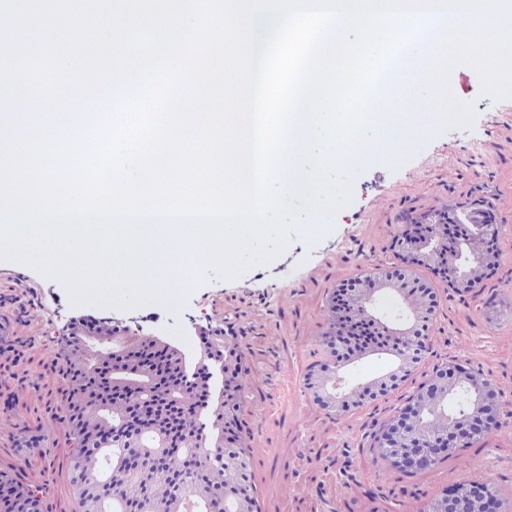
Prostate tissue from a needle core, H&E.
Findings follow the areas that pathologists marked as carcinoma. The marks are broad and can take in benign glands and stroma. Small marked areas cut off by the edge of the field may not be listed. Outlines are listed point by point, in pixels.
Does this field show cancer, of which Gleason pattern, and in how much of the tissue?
Yes: adenocarcinoma, Gleason pattern 4.
Pattern 4 in about 70% of the tissue.
There is a cribriform component.
Pattern 4:
(0, 303) (0, 511) (61, 511) (55, 436) (27, 419) (22, 384) (41, 343) (22, 317)
(61, 323) (44, 355) (44, 394) (61, 427) (71, 511) (264, 511) (248, 443) (248, 323) (204, 327) (204, 374) (191, 383) (150, 330) (83, 314)
(498, 171) (423, 188) (385, 225) (388, 252) (338, 274) (317, 297) (317, 352) (292, 382) (311, 409) (375, 415) (356, 456) (388, 477) (428, 485) (409, 511) (511, 511) (511, 491) (477, 461) (511, 433) (504, 388) (488, 361) (511, 340) (511, 190)